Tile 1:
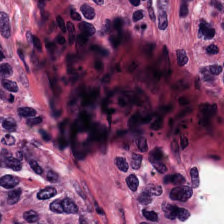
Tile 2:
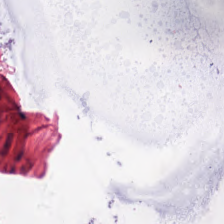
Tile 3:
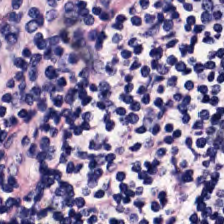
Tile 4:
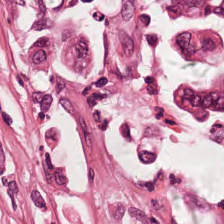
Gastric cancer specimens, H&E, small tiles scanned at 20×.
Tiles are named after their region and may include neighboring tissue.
Tile 1: tumor epithelium.
Tile 2: mucus.
Tile 3: lymphocyte aggregate.
Tile 4: tumor epithelium.